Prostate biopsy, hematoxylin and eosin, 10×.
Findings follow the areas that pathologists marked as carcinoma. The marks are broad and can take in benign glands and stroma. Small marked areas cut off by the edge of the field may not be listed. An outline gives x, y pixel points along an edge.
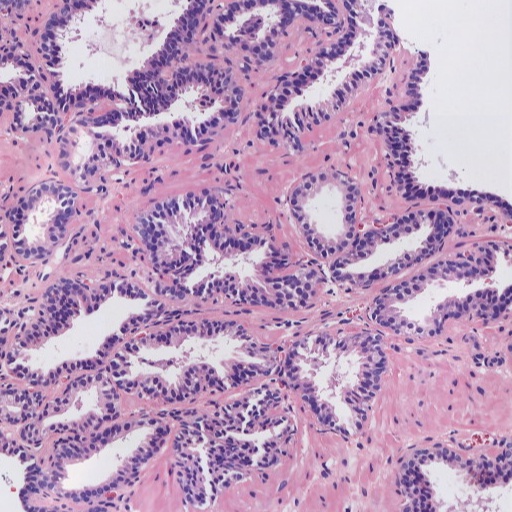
No carcinoma. Benign prostate.